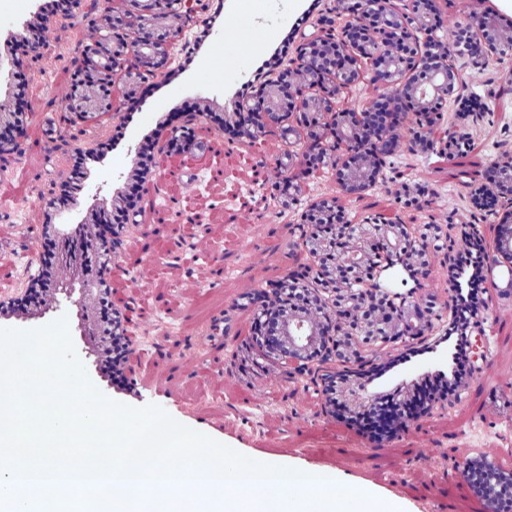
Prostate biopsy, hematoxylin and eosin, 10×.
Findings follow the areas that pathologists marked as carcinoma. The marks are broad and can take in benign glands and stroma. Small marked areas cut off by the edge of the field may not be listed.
Diagnosis: adenocarcinoma
Gleason pattern 3: about 25% of the tissue
Gleason pattern 4: about 5% of the tissue